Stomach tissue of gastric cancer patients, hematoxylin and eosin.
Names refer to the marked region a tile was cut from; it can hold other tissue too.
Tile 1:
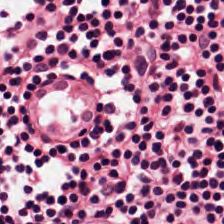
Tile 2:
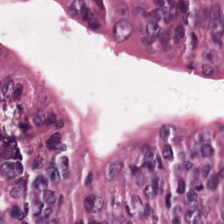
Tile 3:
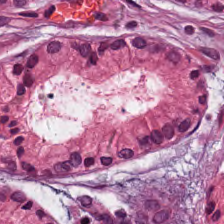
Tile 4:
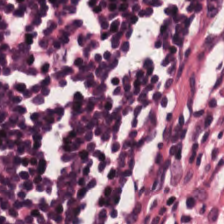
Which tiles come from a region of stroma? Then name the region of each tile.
None of them.
Tile 1: lymphocyte aggregate.
Tile 2: tumor epithelium.
Tile 3: normal mucosa.
Tile 4: lymphocyte aggregate.